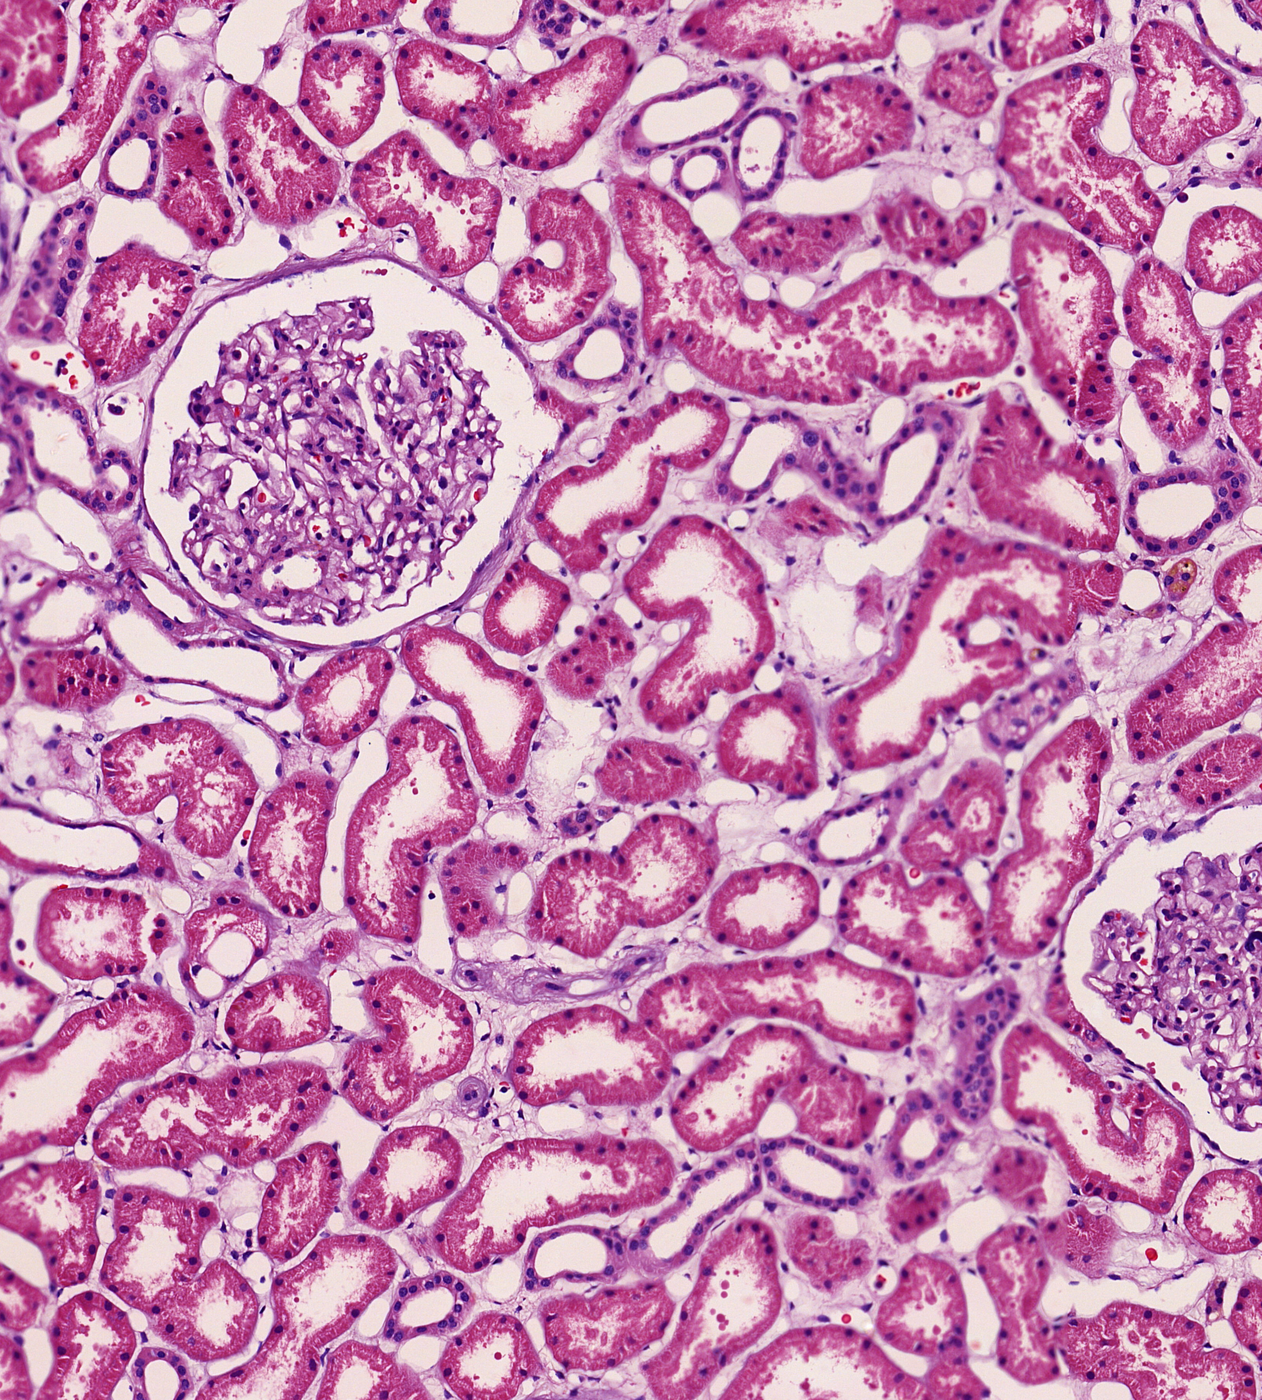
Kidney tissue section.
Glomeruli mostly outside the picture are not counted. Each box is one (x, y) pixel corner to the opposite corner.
2 glomeruli, none sclerotic.
Non-sclerosed:
- (149, 258) to (603, 659)
- (1050, 781) to (1261, 1171) (cut by the edge)